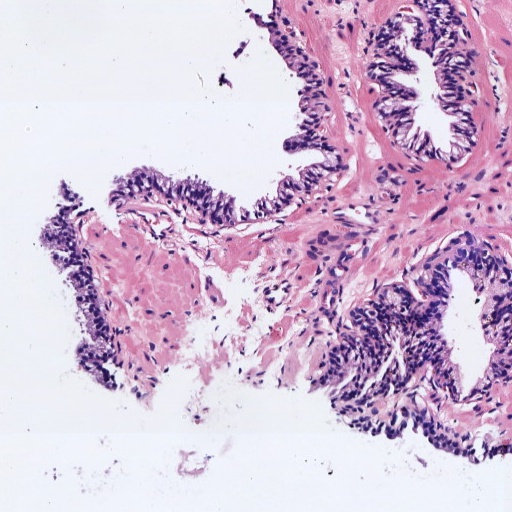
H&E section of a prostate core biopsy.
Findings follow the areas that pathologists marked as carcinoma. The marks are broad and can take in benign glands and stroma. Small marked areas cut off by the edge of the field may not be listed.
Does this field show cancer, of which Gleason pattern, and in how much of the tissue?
Benign prostatic tissue; no carcinoma.